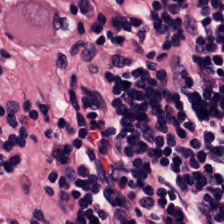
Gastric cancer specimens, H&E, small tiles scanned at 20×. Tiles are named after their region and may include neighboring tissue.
Tissue class: lymphocyte aggregate.
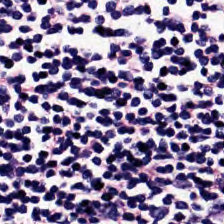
Tissue class: lymphocyte aggregate.
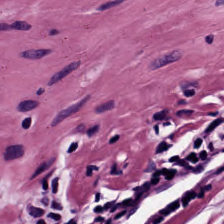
Tissue class: muscle.
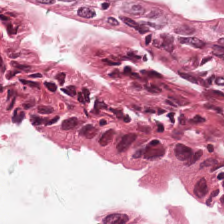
Tissue class: tumor epithelium.
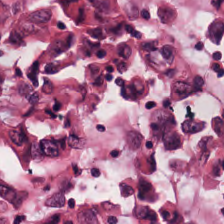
Tissue class: tumor epithelium.
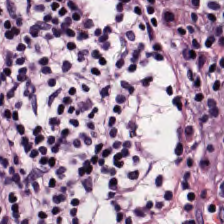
Tissue class: lymphocyte aggregate.